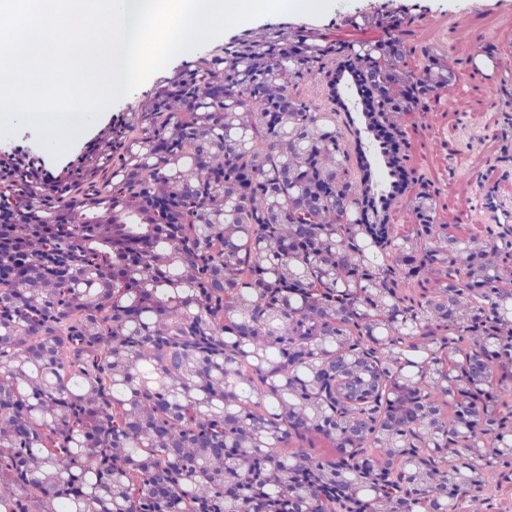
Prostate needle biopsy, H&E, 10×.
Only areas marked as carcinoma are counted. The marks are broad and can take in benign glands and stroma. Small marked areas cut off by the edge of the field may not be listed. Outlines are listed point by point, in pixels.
Diagnosis: adenocarcinoma
Gleason pattern 4: about 90% of the tissue
Pattern 4:
511,19 461,48 499,107 460,226 424,133 469,81 432,10 378,7 353,44 420,161 396,262 323,109 346,44 325,28 190,71 72,200 0,158 0,511 504,511